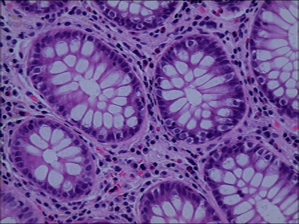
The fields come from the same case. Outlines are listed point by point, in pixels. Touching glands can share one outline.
Endoscopic biopsy of the large bowel, hematoxylin and eosin.
Crypts in the picture above:
(19, 129) (11, 146) (16, 168) (58, 196) (74, 197) (89, 191) (90, 166) (85, 148) (65, 125) (35, 118)
(16, 1) (24, 5) (27, 10) (34, 11) (38, 13) (39, 12) (46, 12) (56, 5) (61, 5) (66, 0) (16, 0)
(44, 37) (28, 63) (27, 74) (67, 120) (99, 141) (132, 136) (143, 116) (143, 98) (125, 60) (103, 41) (79, 31)
(95, 0) (107, 17) (129, 30) (154, 27) (162, 15) (170, 13) (174, 9) (177, 1)
(142, 223) (222, 223) (202, 195) (180, 182) (163, 182) (158, 191) (147, 195)
(209, 36) (175, 42) (155, 70) (157, 103) (166, 125) (179, 139) (195, 143) (218, 136) (245, 110) (241, 82)
(210, 153) (203, 164) (205, 179) (226, 209) (229, 223) (298, 223) (298, 173) (251, 143)
(264, 0) (250, 35) (254, 71) (278, 112) (298, 117) (298, 0)
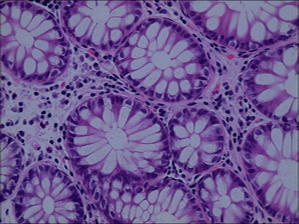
Crypts in the picture above:
(0, 0) (0, 60) (13, 73) (29, 80) (62, 69) (70, 50) (54, 17) (28, 0)
(0, 134) (0, 201) (2, 201) (6, 194) (12, 191) (13, 184) (17, 179) (17, 172) (20, 169) (20, 155) (13, 138)
(26, 175) (14, 200) (15, 214) (23, 218) (23, 223) (82, 223) (79, 195) (62, 171) (42, 164)
(60, 5) (61, 20) (78, 41) (93, 42) (105, 50) (118, 43) (140, 14) (139, 0) (63, 0)
(68, 117) (71, 164) (108, 223) (204, 223) (191, 191) (159, 177) (168, 143) (151, 110) (108, 95) (92, 97)
(117, 50) (115, 65) (132, 88) (147, 95) (162, 95) (164, 100) (193, 101) (200, 97) (201, 81) (208, 74) (208, 58) (178, 25) (166, 19) (150, 19) (141, 23)
(184, 109) (179, 118) (168, 124) (174, 161) (188, 171) (199, 172) (220, 159) (223, 125) (211, 111)
(181, 0) (208, 38) (239, 50) (298, 33) (298, 0)
(198, 181) (202, 206) (212, 223) (251, 222) (252, 204) (247, 197) (246, 187) (234, 173) (216, 169)
(261, 124) (243, 145) (247, 178) (270, 215) (298, 223) (298, 130)
(292, 43) (274, 52) (256, 55) (247, 67) (244, 83) (248, 97) (259, 111) (296, 125) (298, 43)
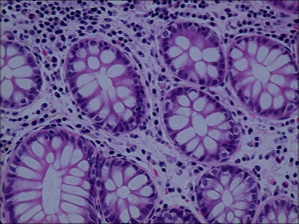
Crypts in the picture above:
(0, 41) (0, 105) (24, 106) (39, 91) (39, 70) (25, 48) (16, 42)
(9, 160) (13, 172) (3, 192) (11, 223) (140, 223) (156, 196) (133, 162) (105, 157) (75, 132) (43, 130) (22, 140)
(71, 49) (66, 77) (80, 107) (113, 131) (134, 128) (143, 116) (139, 76) (123, 53) (103, 41)
(200, 223) (183, 207) (168, 210) (153, 218) (154, 223)
(163, 33) (164, 58) (177, 76) (201, 85) (213, 85) (222, 80) (223, 55) (216, 36) (207, 28) (176, 22)
(172, 89) (165, 99) (163, 117) (178, 149) (199, 160) (219, 160) (233, 152) (236, 128) (228, 112) (207, 94) (189, 87)
(204, 174) (195, 190) (199, 208) (209, 223) (250, 223) (257, 187) (249, 175) (228, 165)
(237, 37) (227, 60) (231, 85) (239, 98) (263, 114) (289, 110) (293, 103) (298, 104) (298, 64) (289, 49) (259, 34)
(298, 206) (277, 199) (272, 205) (264, 207) (256, 223) (298, 223)
Findings: bland colorectal crypts without dysplasia.